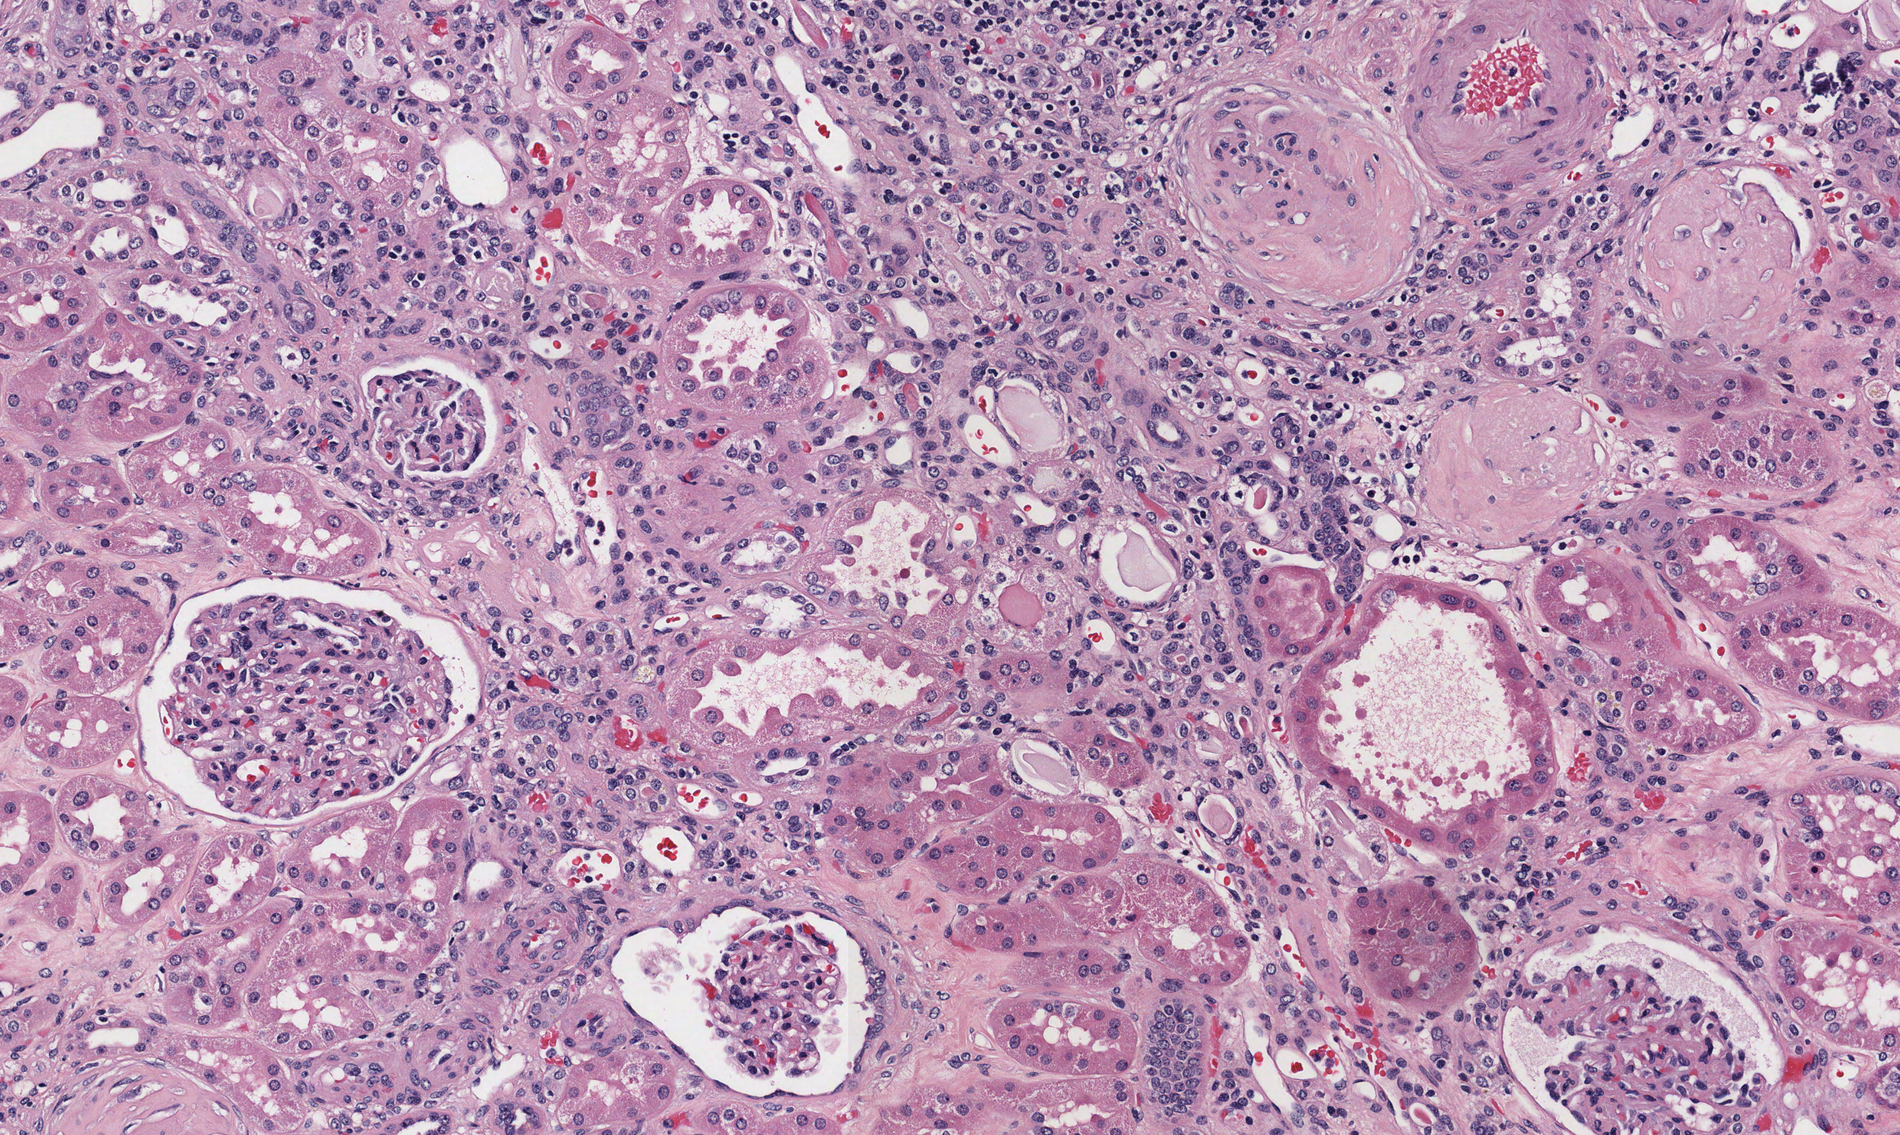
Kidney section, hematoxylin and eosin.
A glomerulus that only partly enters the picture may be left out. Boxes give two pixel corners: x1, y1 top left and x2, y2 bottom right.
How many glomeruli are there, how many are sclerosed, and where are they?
7 glomeruli: 4 non-sclerosed and 3 sclerotic.
Non-sclerosed:
- x1=132 y1=573 x2=486 y2=833
- x1=355 y1=351 x2=501 y2=486
- x1=608 y1=896 x2=890 y2=1104
- x1=1499 y1=919 x2=1794 y2=1134 (cut by the edge)
Sclerotic:
- x1=1175 y1=72 x2=1429 y2=316
- x1=1417 y1=380 x2=1614 y2=548
- x1=1635 y1=157 x2=1823 y2=357